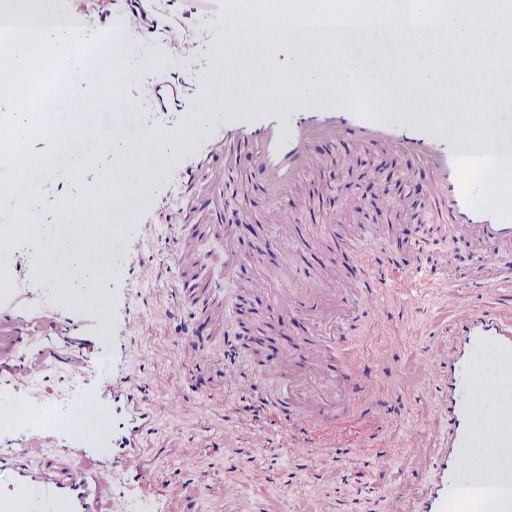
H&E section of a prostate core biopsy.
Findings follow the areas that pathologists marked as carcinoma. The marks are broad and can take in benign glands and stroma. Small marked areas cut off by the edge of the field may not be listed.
No carcinoma. Benign prostate.